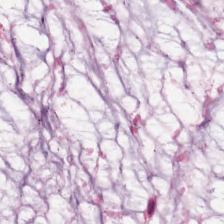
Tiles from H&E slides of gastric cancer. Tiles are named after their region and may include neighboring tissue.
Mucus.
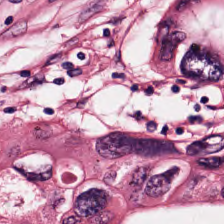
Tumor epithelium.
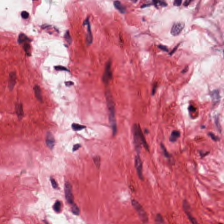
Muscle.
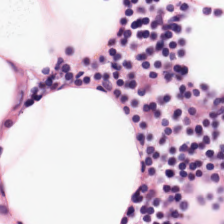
Lymphocyte aggregate.
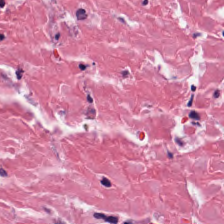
Muscle.
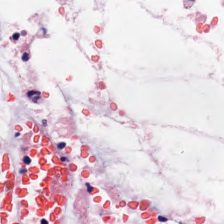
Mucus.
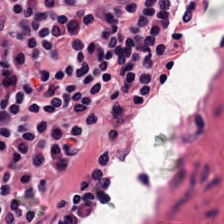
Lymphocyte aggregate.
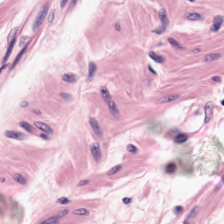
Muscle.